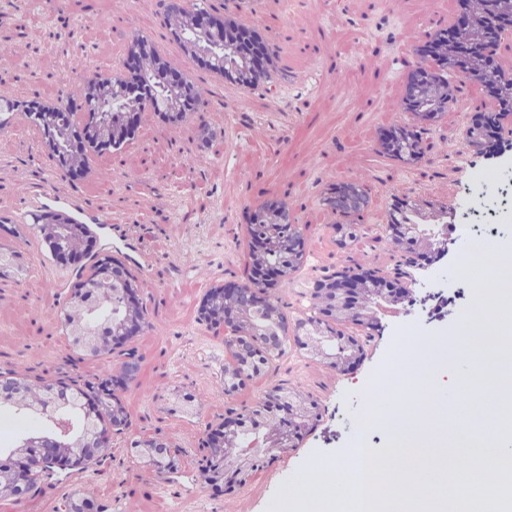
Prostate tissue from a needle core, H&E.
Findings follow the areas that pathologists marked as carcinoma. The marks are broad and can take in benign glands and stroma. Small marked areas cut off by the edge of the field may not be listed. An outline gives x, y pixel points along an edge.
Adenocarcinoma, Gleason pattern 3 in about 65% of the tissue.
Pattern 3:
(0, 220) (0, 318) (2, 318) (26, 289) (31, 279) (31, 261) (26, 256) (26, 251) (20, 242)
(511, 0) (440, 0) (421, 53) (400, 66) (396, 110) (369, 128) (372, 153) (388, 174) (334, 163) (322, 178) (318, 203) (343, 230) (339, 269) (320, 274) (308, 197) (284, 173) (272, 170) (235, 193) (225, 222) (230, 264) (206, 268) (177, 300) (206, 340) (213, 380) (149, 410) (130, 386) (156, 323) (156, 288) (121, 231) (114, 175) (225, 99) (258, 102) (261, 52) (206, 9) (175, 7) (125, 24) (90, 75) (39, 109) (0, 95) (0, 116) (26, 134) (42, 181) (16, 211) (45, 268) (59, 332) (44, 377) (0, 379) (0, 407) (49, 424) (48, 433) (28, 434) (0, 453) (0, 511) (40, 500) (59, 511) (142, 511) (150, 497) (171, 497) (207, 411) (197, 454) (204, 490) (223, 511) (258, 495) (323, 429) (313, 382) (333, 388) (339, 403) (339, 386) (354, 386) (362, 373) (355, 335) (402, 314) (410, 298) (403, 280) (421, 279) (451, 252) (457, 199) (424, 181) (431, 137) (454, 109) (467, 173) (511, 156)